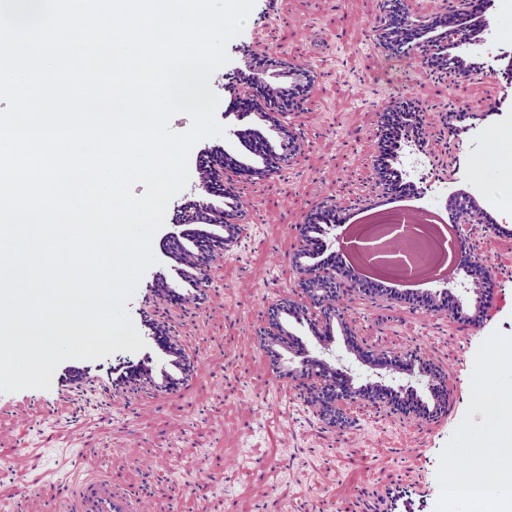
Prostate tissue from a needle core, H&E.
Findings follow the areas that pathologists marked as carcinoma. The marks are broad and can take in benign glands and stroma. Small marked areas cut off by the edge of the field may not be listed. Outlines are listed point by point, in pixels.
Benign prostatic tissue; no carcinoma.